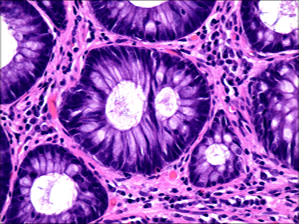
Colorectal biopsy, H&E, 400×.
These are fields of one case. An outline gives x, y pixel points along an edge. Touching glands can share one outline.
Glands in the picture above:
(27, 0) (0, 0) (0, 103) (10, 103) (30, 88) (55, 43)
(0, 125) (0, 211) (8, 190) (8, 182) (12, 168) (9, 157) (8, 140)
(32, 149) (20, 165) (5, 223) (90, 223) (104, 212) (107, 193) (96, 172) (56, 144)
(36, 0) (39, 7) (57, 26) (63, 27) (65, 25) (65, 10) (62, 0)
(92, 49) (79, 84) (62, 93) (66, 133) (104, 166) (143, 175) (187, 151) (209, 110) (207, 81) (195, 65) (153, 48)
(90, 0) (96, 17) (107, 29) (143, 41) (173, 40) (190, 33) (203, 22) (215, 2)
(222, 110) (214, 119) (211, 131) (203, 136) (191, 154) (189, 177) (194, 185) (208, 187) (238, 175) (240, 163) (236, 156) (241, 148)
(242, 0) (243, 27) (250, 43) (258, 51) (298, 49) (296, 0)
(275, 61) (252, 78) (251, 111) (258, 141) (298, 170) (298, 57)
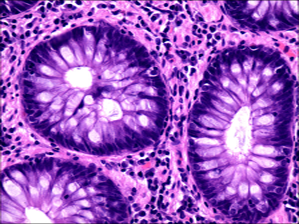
Glands in the picture above:
(0, 170) (0, 223) (126, 223) (117, 187) (78, 163) (46, 157)
(32, 49) (22, 103) (38, 134) (98, 155) (159, 142) (169, 88) (130, 32) (105, 23) (79, 26)
(261, 45) (227, 48) (214, 58) (187, 119) (194, 181) (215, 208) (246, 223) (266, 216) (282, 197) (292, 142) (294, 76) (277, 50)
(228, 14) (252, 32) (288, 29) (298, 24) (298, 0) (226, 0)
Diagnosis: low-grade intraepithelial neoplasia.